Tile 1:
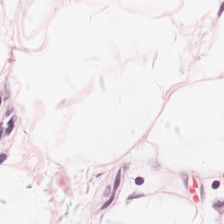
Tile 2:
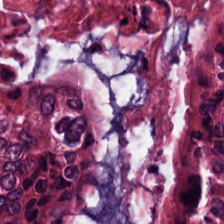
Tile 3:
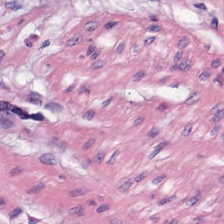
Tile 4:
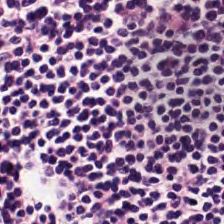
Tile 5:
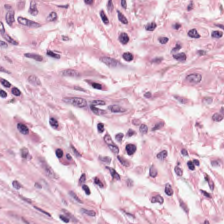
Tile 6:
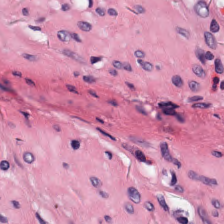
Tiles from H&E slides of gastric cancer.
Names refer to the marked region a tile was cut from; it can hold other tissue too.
Tile 1: adipose tissue.
Tile 2: tumor epithelium.
Tile 3: muscle.
Tile 4: lymphocyte aggregate.
Tile 5: stroma.
Tile 6: muscle.